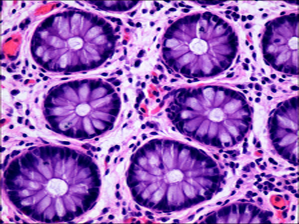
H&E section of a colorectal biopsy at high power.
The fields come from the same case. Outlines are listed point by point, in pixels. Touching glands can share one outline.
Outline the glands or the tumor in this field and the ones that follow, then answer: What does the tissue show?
Glands in the picture above:
16,155 4,179 11,201 33,220 71,220 94,205 99,170 89,156 49,145
38,25 31,40 31,53 44,69 62,72 94,69 113,53 115,37 111,27 90,12 62,12
120,100 112,87 100,79 75,80 49,89 43,113 53,131 77,139 91,138 112,127
131,160 127,184 135,201 151,208 190,207 217,192 222,179 211,158 177,141 152,139
209,12 178,19 164,34 162,51 166,63 186,77 216,74 230,65 236,53 237,41 231,28
171,92 167,115 180,132 220,148 241,141 251,123 246,100 233,90 203,86
272,213 249,202 237,201 204,216 198,223 270,223 267,218
292,13 271,20 263,35 263,55 275,69 298,74 298,14
294,96 286,100 270,116 269,131 272,144 279,154 290,163 297,165 298,96
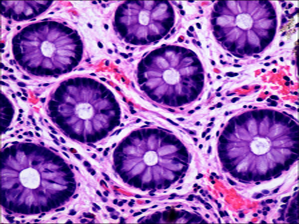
Glands in the picture above:
0,14 15,20 28,19 45,10 52,0 0,0
0,149 0,204 7,209 37,213 58,206 72,194 75,182 69,166 45,147 20,142
13,37 15,59 26,71 37,75 58,76 68,72 81,57 78,34 54,21 28,25
63,81 52,94 47,112 66,136 93,142 119,123 119,107 104,85 81,77
115,11 114,29 127,42 148,44 159,39 172,25 173,12 167,0 125,0
123,138 114,151 114,163 125,182 143,190 166,188 184,175 187,151 172,134 161,129 140,129
166,45 153,50 139,62 138,84 157,102 181,105 193,100 200,92 203,70 191,50
214,0 211,14 213,33 232,54 245,56 259,52 272,39 275,13 268,0
270,109 234,116 219,137 222,167 245,180 270,179 298,160 298,124
Benign colorectal glands without dysplasia.